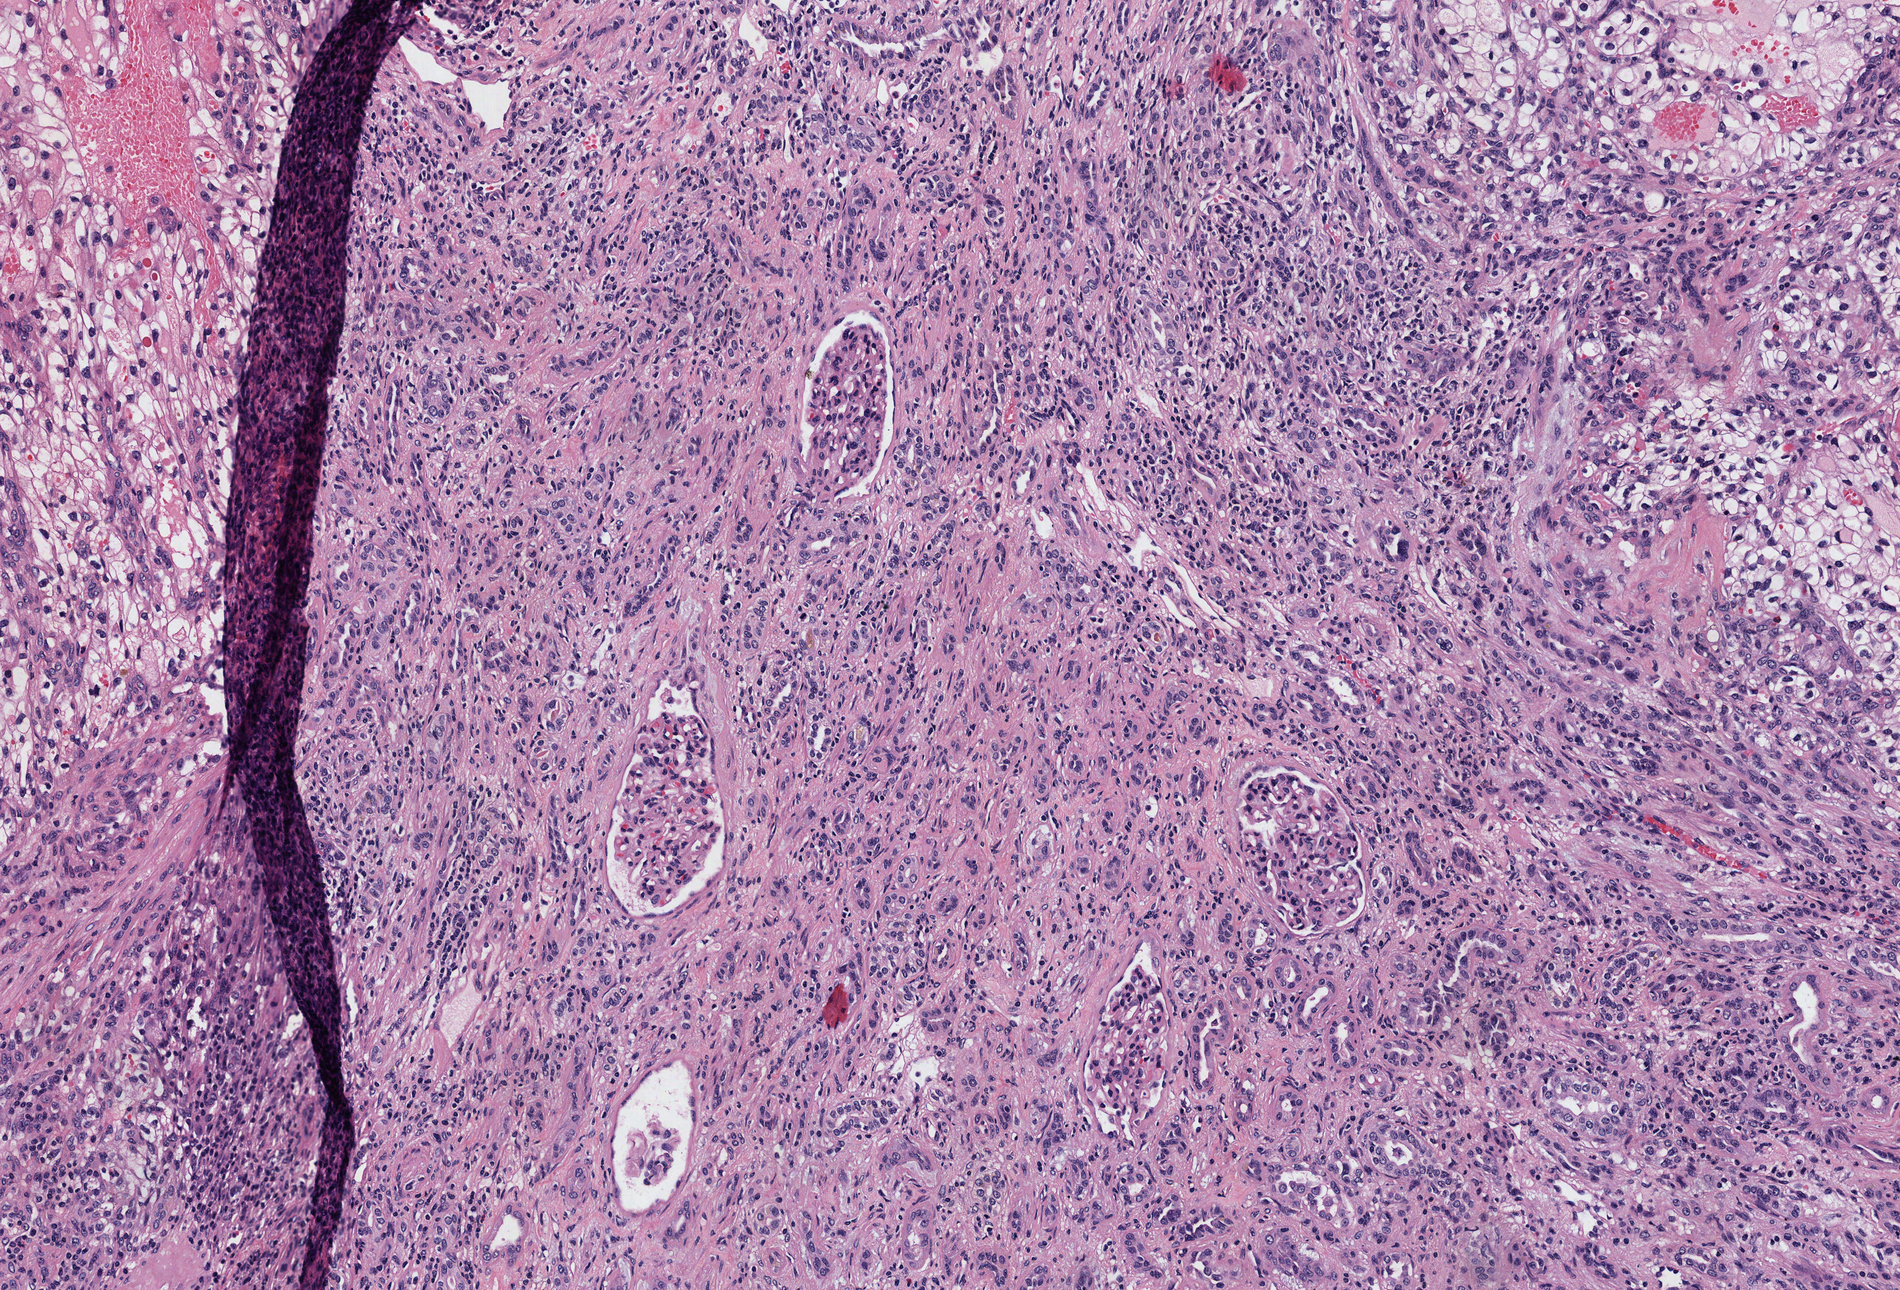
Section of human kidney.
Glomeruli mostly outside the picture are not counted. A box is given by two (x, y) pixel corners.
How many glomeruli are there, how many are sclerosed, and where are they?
5 glomeruli, none sclerotic.
Non-sclerosed:
- (599, 666)-(735, 922)
- (600, 1057)-(702, 1216)
- (790, 306)-(898, 507)
- (1079, 928)-(1183, 1148)
- (1225, 753)-(1377, 939)